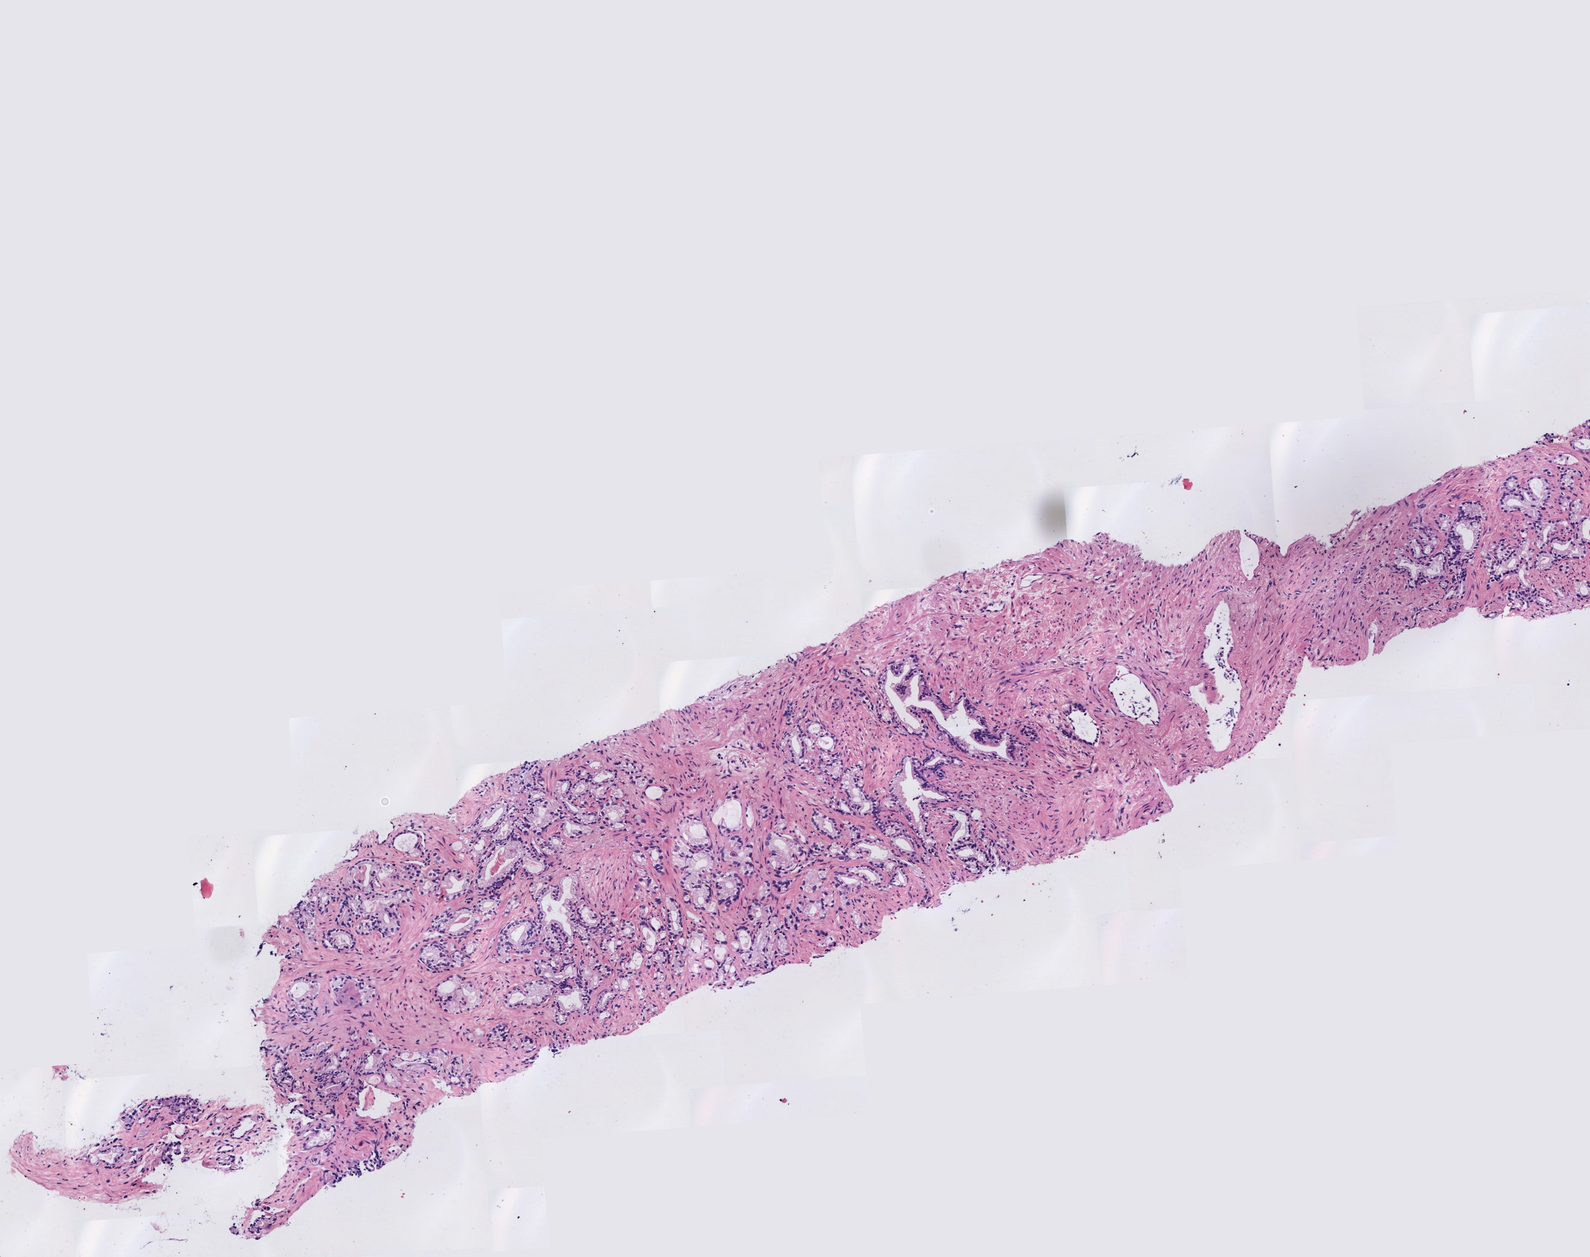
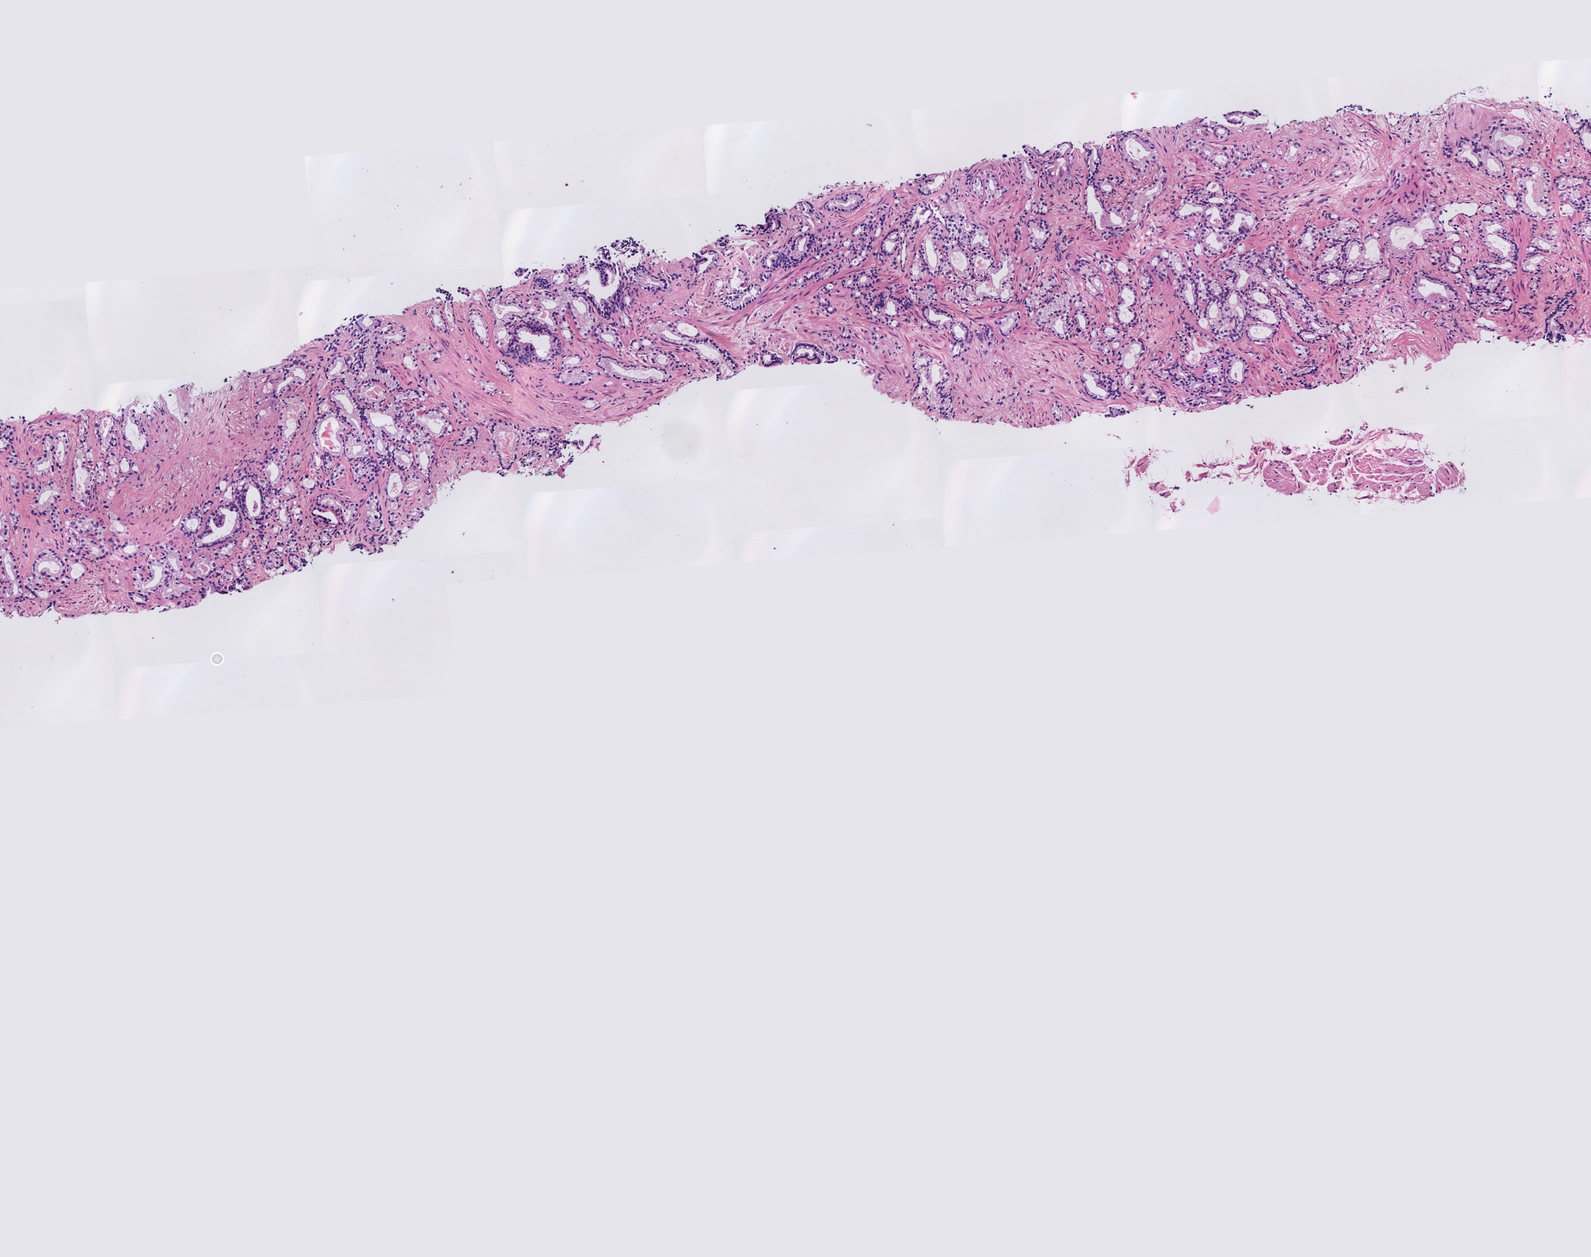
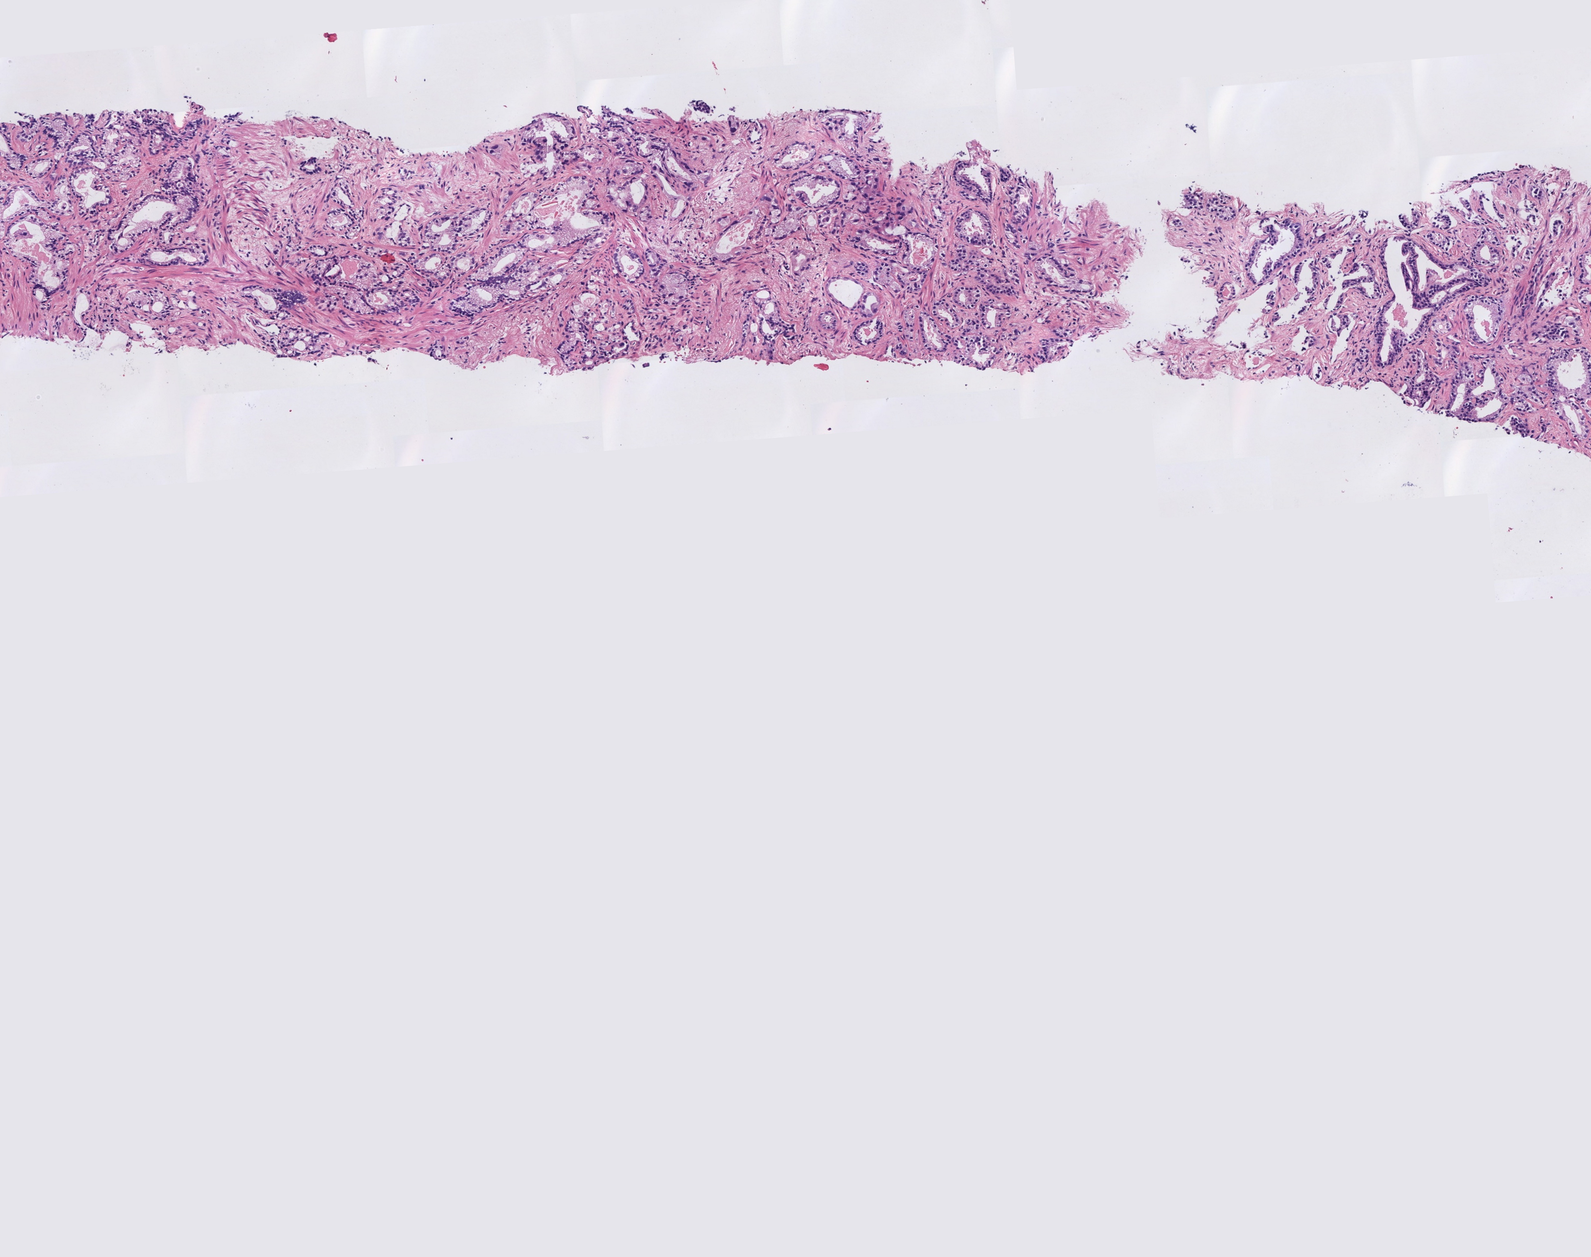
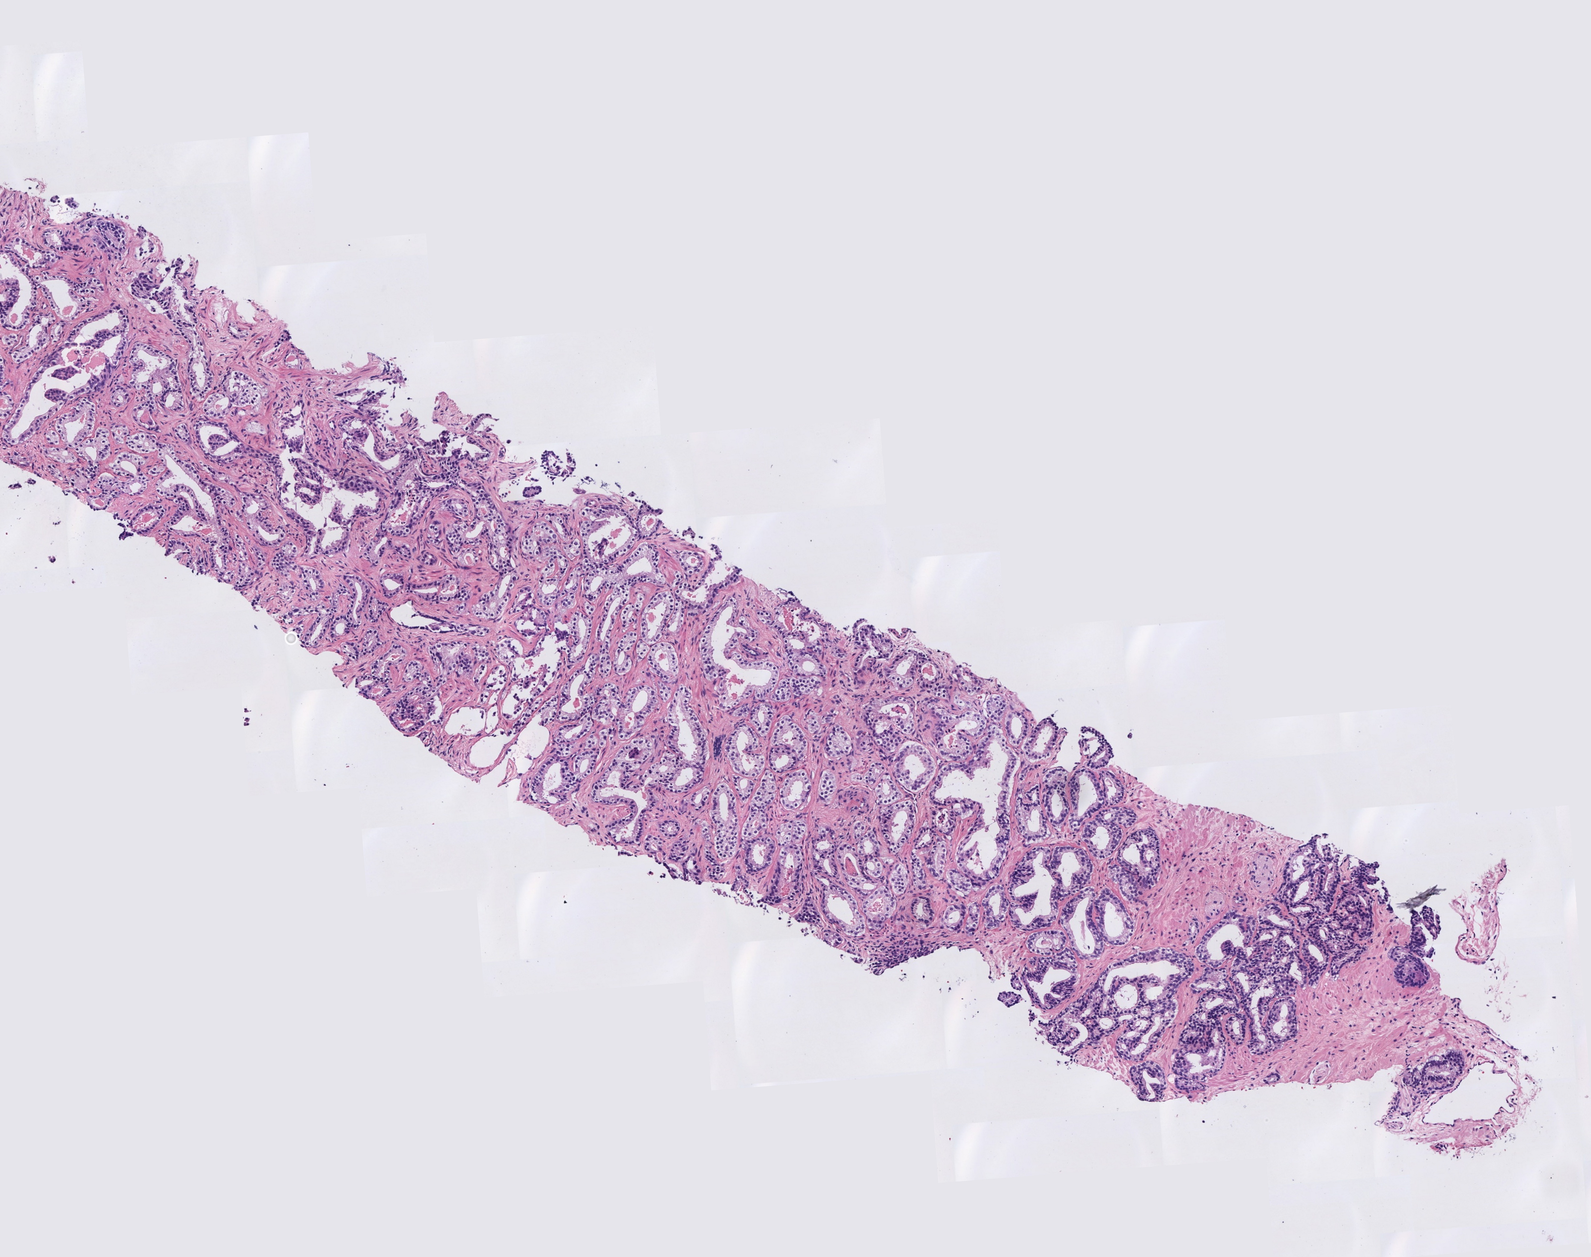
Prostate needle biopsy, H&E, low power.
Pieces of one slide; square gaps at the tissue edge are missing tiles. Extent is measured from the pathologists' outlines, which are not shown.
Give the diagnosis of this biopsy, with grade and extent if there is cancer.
Adenocarcinoma, Gleason score 4+3=7, grade group 3.
Carcinoma involves about 60% of the tissue.
Pattern 4 makes up about 80% of the tumor.
Cribriform pattern 4 is present.